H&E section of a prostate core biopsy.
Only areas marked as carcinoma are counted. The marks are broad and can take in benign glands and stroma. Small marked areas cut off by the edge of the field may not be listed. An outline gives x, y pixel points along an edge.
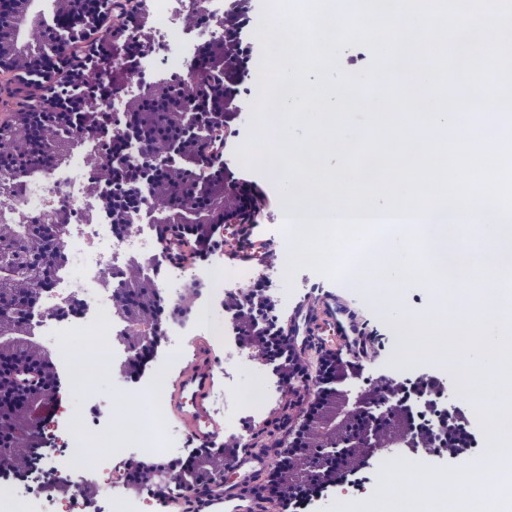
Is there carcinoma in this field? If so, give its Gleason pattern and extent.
Yes: adenocarcinoma, Gleason pattern 4.
Pattern 4 in about 20% of the tissue.
Cribriform glands are present.
Pattern 4:
(128, 0) (0, 0) (0, 478) (7, 482) (36, 467) (55, 412) (44, 368) (25, 342) (25, 306) (51, 273) (55, 251) (22, 210) (22, 198) (74, 149) (95, 145)